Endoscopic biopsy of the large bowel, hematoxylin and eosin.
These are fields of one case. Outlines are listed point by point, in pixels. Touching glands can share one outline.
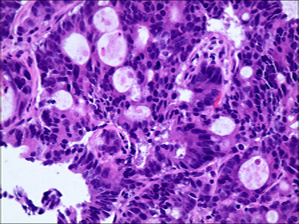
Tumor epithelium in the picture above:
16,0 0,0 0,40 8,35 9,26 19,7
0,145 67,162 91,197 58,223 100,223 138,175 263,137 283,82 298,84 298,19 280,0 85,0 35,52 38,123 20,116 25,67 0,60
298,138 250,148 216,173 165,175 113,223 298,223
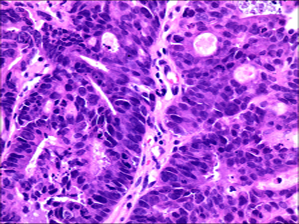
Tumor epithelium in the picture above:
168,0 139,0 141,6 118,20 109,16 107,1 91,8 71,0 75,29 44,23 42,36 26,10 0,10 1,22 22,25 18,31 0,31 0,65 19,42 29,47 41,42 57,64 40,77 15,123 15,137 0,166 0,223 19,220 9,192 16,181 26,200 44,192 75,196 77,188 83,191 84,204 49,199 49,223 102,223 132,182 146,115 155,104 148,74 155,59 148,48 158,36
9,72 7,73 5,82 0,88 0,106 3,108 6,114 4,118 6,128 8,128 8,124 11,116 11,104 14,101 17,94 17,91
298,148 286,148 282,144 270,148 260,143 258,134 265,111 252,104 243,114 242,122 231,127 223,125 211,133 197,135 187,146 174,147 170,157 172,165 164,168 150,190 136,201 126,223 195,223 199,217 218,217 222,223 255,223 275,207 282,207 290,217 273,216 265,223 298,223 285,203 298,191 298,184 278,191 251,189 240,192 234,199 220,195 204,179 212,173 216,160 225,157 227,165 239,173 242,184 250,184 259,175 298,166
174,36 172,58 189,87 182,89 182,100 177,106 165,110 165,124 170,130 181,135 199,131 217,118 238,113 251,98 266,92 270,82 263,72 252,92 232,76 244,61 245,54 228,40 209,56 193,57 181,44 182,38
Impression: adenocarcinoma.